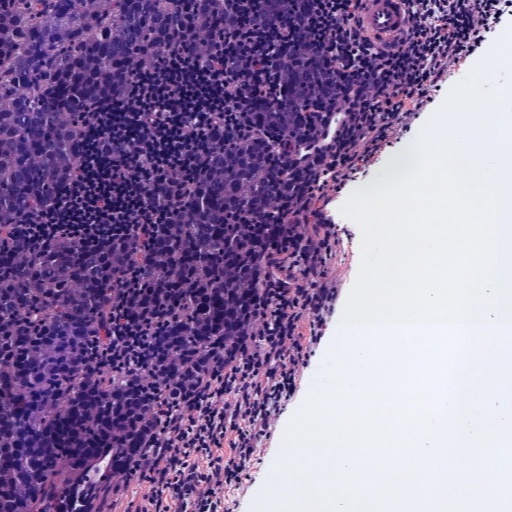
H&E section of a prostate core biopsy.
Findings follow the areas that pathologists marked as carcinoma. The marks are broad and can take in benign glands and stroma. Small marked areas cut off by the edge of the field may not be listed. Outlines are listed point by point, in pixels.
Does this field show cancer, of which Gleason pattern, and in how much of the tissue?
Yes: adenocarcinoma of the prostate, Gleason pattern 5.
Pattern 5 in about 60% of the tissue.
Pattern 5:
190,158 133,159 0,207 0,511 69,511 202,359 238,217
0,146 23,165 78,136 241,141 311,88 345,0 0,0